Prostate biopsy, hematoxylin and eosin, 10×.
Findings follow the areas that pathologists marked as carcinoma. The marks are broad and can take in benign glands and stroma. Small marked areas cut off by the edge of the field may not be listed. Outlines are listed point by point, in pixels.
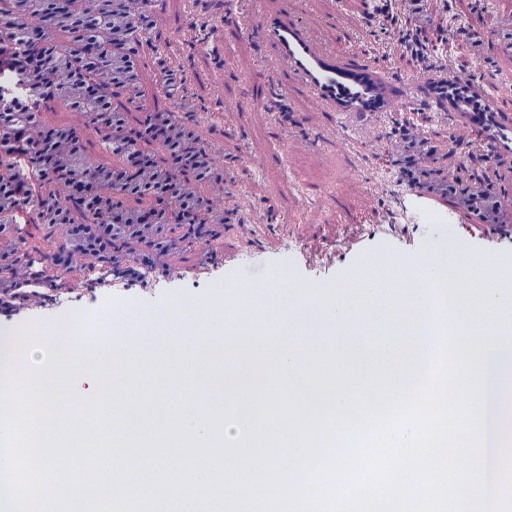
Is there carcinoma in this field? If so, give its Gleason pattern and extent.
Yes: adenocarcinoma of the prostate, Gleason pattern 5.
Pattern 5 in about 60% of the tissue.
Pattern 5:
0,0 0,305 252,255 168,0
403,0 410,8 404,49 453,121 454,140 435,139 412,116 387,109 388,133 401,151 390,165 415,192 484,233 511,239 511,0